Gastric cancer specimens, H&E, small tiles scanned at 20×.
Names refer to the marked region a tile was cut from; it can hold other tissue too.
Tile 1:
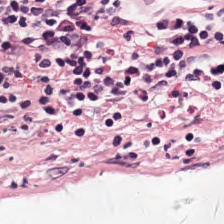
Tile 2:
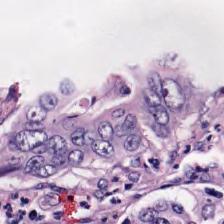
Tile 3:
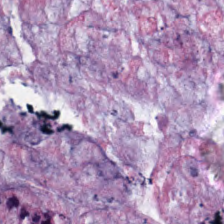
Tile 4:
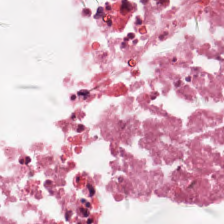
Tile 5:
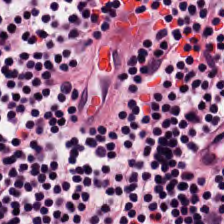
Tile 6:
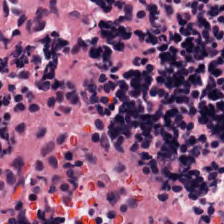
Tile 1: lymphocyte aggregate.
Tile 2: tumor epithelium.
Tile 3: debris.
Tile 4: debris.
Tile 5: lymphocyte aggregate.
Tile 6: lymphocyte aggregate.